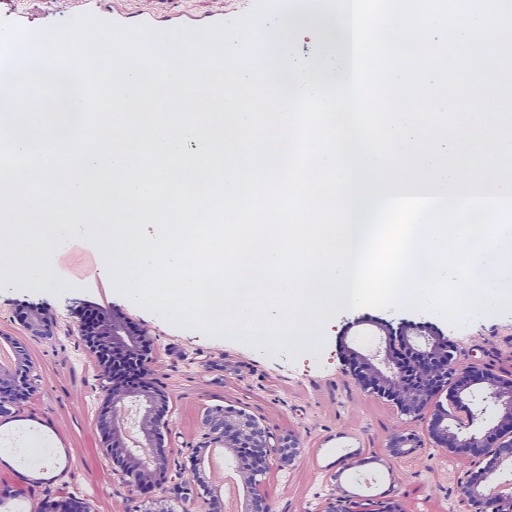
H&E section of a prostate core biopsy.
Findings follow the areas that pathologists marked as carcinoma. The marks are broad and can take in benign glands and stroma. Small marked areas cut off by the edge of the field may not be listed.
Prostatic adenocarcinoma, Gleason pattern 3 in about 70% of the tissue.